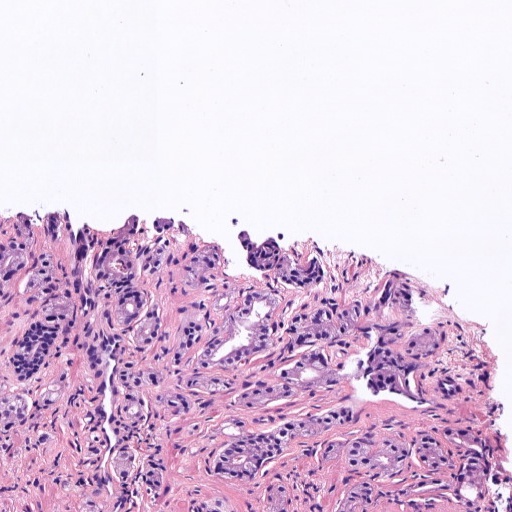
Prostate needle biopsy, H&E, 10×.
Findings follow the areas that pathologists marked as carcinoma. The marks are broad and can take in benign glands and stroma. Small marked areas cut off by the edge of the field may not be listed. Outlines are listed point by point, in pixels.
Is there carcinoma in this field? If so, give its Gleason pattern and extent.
Yes: adenocarcinoma, Gleason pattern 4.
Pattern 4 in under 5% of the tissue.
Pattern 4:
(291, 499) (281, 482) (273, 481) (265, 488) (264, 498) (251, 505) (238, 505) (223, 497) (214, 496) (207, 497) (199, 503) (196, 511) (290, 511)